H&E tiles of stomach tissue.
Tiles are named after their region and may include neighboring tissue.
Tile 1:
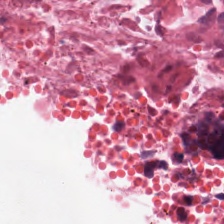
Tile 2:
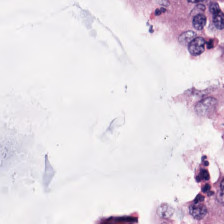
Tile 1: debris.
Tile 2: mucus.